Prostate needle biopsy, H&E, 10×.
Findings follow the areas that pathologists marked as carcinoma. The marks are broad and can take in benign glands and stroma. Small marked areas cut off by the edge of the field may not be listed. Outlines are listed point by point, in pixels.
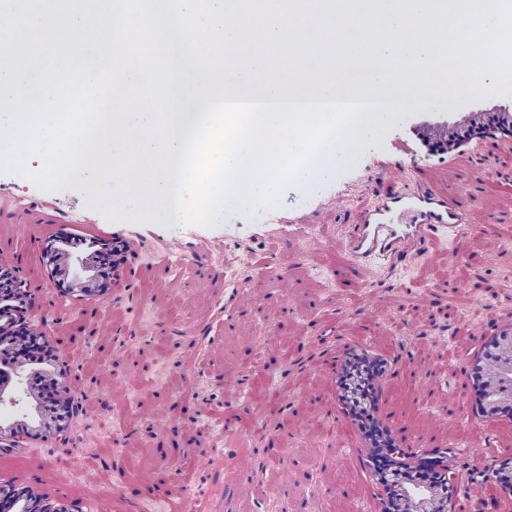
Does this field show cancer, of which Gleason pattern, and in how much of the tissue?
Benign prostatic tissue; no carcinoma.